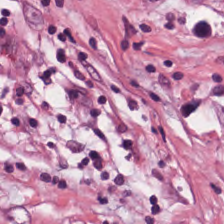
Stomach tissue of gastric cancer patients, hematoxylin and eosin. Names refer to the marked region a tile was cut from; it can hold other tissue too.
Tissue class: stroma.
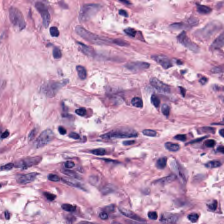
Tissue class: stroma.
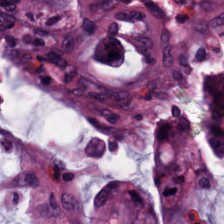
Tissue class: tumor epithelium.
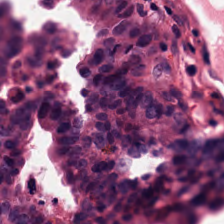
Tissue class: tumor epithelium.
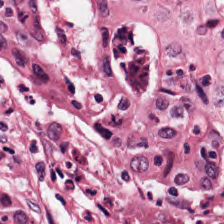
Tissue class: tumor epithelium.
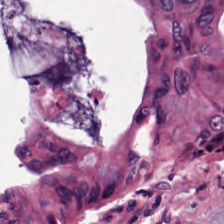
Tissue class: tumor epithelium.